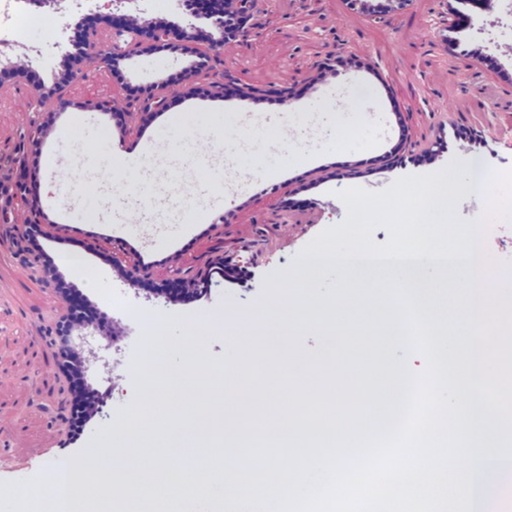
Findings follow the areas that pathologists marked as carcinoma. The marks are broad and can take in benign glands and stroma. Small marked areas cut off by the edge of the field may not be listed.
H&E section of a prostate core biopsy.
Benign prostatic tissue; no carcinoma.